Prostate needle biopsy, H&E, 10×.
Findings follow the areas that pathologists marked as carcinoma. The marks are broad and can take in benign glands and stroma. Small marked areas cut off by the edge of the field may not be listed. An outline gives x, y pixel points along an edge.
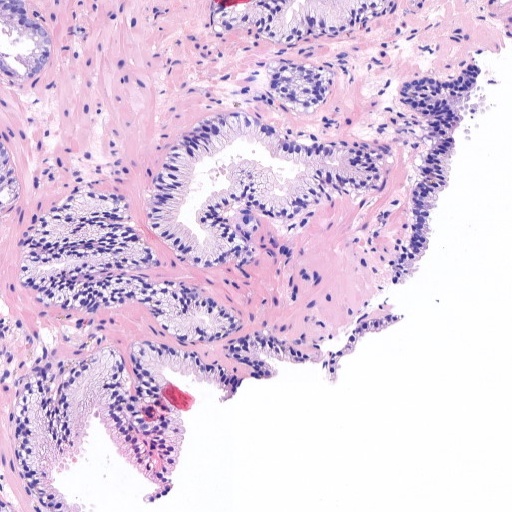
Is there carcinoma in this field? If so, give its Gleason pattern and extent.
Yes: adenocarcinoma, Gleason pattern 3.
Pattern 3 in under 5% of the tissue.
Pattern 3:
(0, 124) (0, 220) (19, 207) (24, 184) (23, 176) (12, 160) (15, 142) (10, 140)
(37, 0) (0, 0) (0, 37) (10, 39) (9, 48) (0, 48) (0, 104) (9, 92) (31, 83) (58, 47) (56, 30)